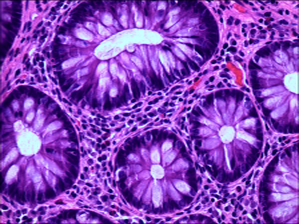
Endoscopic biopsy of the large bowel, hematoxylin and eosin.
The tissue shows bland colorectal crypts without dysplasia.